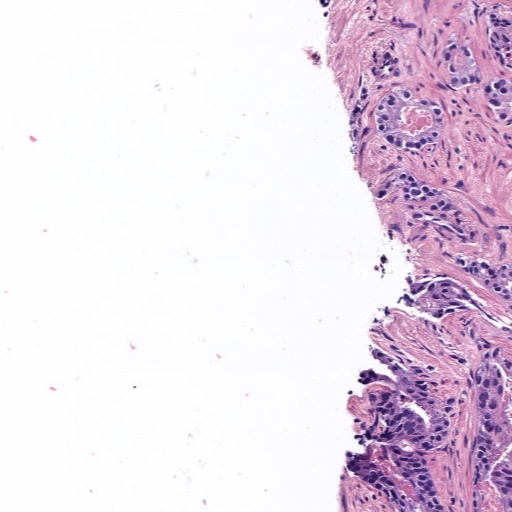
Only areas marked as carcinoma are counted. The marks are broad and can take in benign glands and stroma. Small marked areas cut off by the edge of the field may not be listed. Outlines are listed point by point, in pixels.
Prostate biopsy, hematoxylin and eosin, 10×.
Diagnosis: adenocarcinoma of the prostate
Gleason pattern 4: under 5% of the tissue
Pattern 4:
511,10 489,17 483,34 485,49 499,71 485,80 479,100 484,118 501,133 511,133